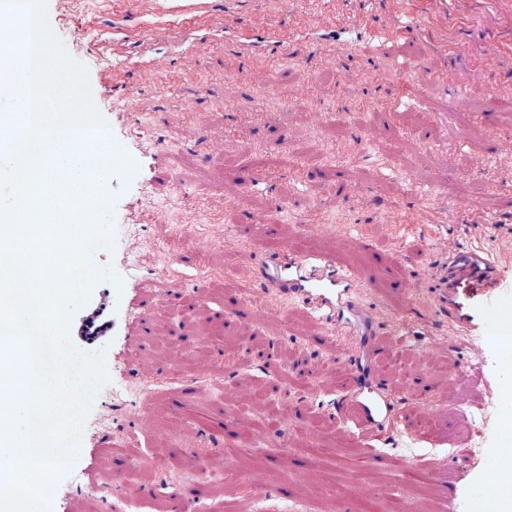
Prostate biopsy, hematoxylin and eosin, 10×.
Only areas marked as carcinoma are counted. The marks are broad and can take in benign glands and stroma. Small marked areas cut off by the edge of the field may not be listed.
Benign prostatic tissue; no carcinoma.